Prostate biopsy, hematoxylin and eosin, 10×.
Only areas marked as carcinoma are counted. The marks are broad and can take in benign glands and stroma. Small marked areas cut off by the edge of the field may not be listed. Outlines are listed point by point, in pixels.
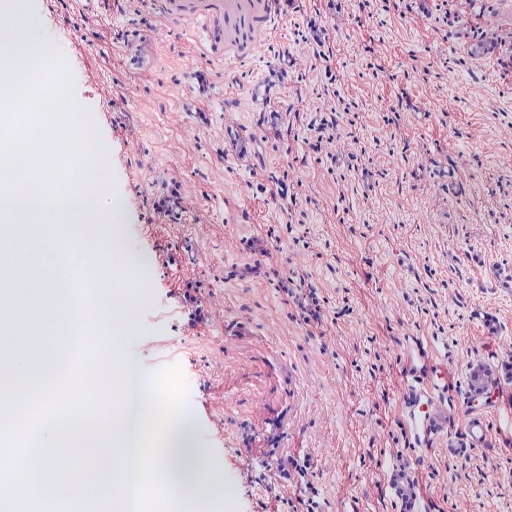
Adenocarcinoma, Gleason pattern 5 in about 65% of the tissue.
Pattern 5:
511,0 354,0 351,19 361,50 375,49 373,31 364,23 372,5 385,20 396,14 402,22 414,21 423,34 401,49 399,63 386,54 359,66 349,87 331,65 329,88 337,110 333,116 312,117 305,127 296,165 332,178 330,196 313,185 310,198 288,214 282,229 297,252 313,259 339,292 330,317 319,276 302,262 275,258 271,240 262,233 249,234 242,242 245,260 206,268 203,241 194,227 199,224 183,192 187,178 210,189 223,172 232,172 243,189 273,209 283,211 297,196 292,179 272,168 269,159 285,152 289,117 272,107 269,90 285,80 287,70 269,63 252,87 235,72 228,79 229,91 220,95 204,70 153,70 148,46 152,36 146,31 121,29 104,39 118,49 125,72 159,75 180,88 186,98 177,105 179,111 218,132 230,148 214,149 210,158 217,164 206,175 192,167 179,179 164,168 130,176 131,196 141,213 173,221 180,230 174,242 161,246 160,260 188,277 181,293 188,308 185,331 193,333 207,319 207,300 218,286 250,280 264,268 273,289 314,331 298,335 293,358 280,358 245,318 226,327 226,337 245,342 248,358 266,372 273,402 259,418 240,418 235,428 251,449 246,482 252,511 435,511 425,495 441,493 440,474 428,459 435,446 451,468 464,466 475,448 490,452 511,495 508,330 491,307 468,299 469,290 479,297 504,295 511,304 510,274 498,258 474,247 468,222 468,182 495,173 460,124 475,118 477,107 458,92 427,104 415,95 417,82 444,80 453,69 482,94 511,140 511,27 498,27; excluding 314,346 319,355 325,359 326,369 330,375 335,376 342,373 349,380 358,378 362,380 347,412 351,430 344,466 347,495 340,508 337,508 330,499 331,478 322,462 322,450 316,423 310,414 302,408 304,377 313,377 317,373 316,361 312,354